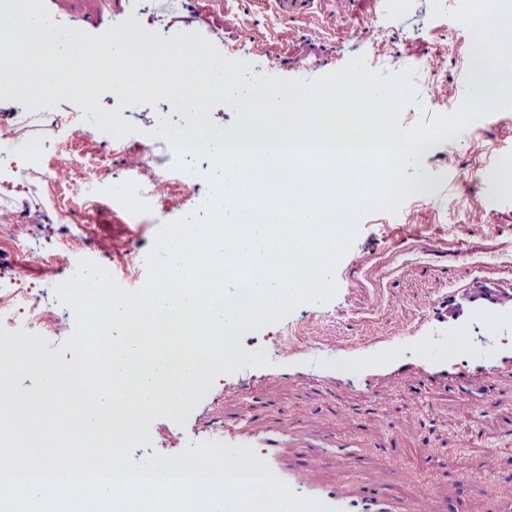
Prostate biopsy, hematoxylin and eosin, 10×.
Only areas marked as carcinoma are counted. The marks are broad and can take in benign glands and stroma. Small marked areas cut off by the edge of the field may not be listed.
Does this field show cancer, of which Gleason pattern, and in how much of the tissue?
Benign prostatic tissue; no carcinoma.